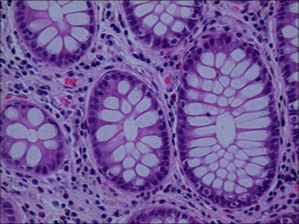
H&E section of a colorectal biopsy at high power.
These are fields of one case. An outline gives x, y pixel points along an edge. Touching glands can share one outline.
Crypts in the picture above:
7,105 0,112 0,161 22,165 33,175 51,173 66,151 59,126 32,105
18,0 18,34 39,61 60,65 86,52 94,31 89,0
109,71 95,84 88,109 94,157 99,171 122,188 144,190 168,170 163,115 152,91 141,80 126,72
123,0 131,30 155,50 171,47 186,35 202,8 202,0
199,223 194,217 185,213 181,214 175,209 155,210 151,211 147,214 140,214 131,222 131,223
227,31 188,54 176,131 186,175 200,194 231,208 254,203 267,189 279,134 259,53
280,0 281,7 275,16 277,49 281,55 279,66 286,83 292,139 298,157 298,0
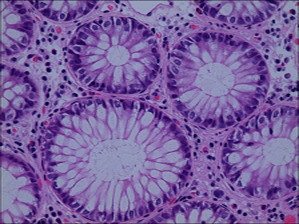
Crypts in the picture above:
0,0 0,52 13,54 27,47 32,36 33,20 25,13 19,0
0,64 0,120 15,122 32,106 35,88 28,80 27,72 22,73
0,152 0,223 28,223 27,219 39,205 40,179 30,165
29,0 41,13 54,20 74,20 95,4 95,0
62,108 43,134 42,166 57,196 86,218 123,223 135,213 147,216 186,182 190,146 160,110 132,99
80,26 71,37 68,62 84,84 105,92 144,90 156,76 158,48 151,31 133,18 105,17
236,220 225,207 200,201 176,205 160,212 148,223 236,223
182,42 170,55 166,75 182,115 201,126 223,127 253,111 266,93 268,75 250,44 221,33 200,33 192,42
194,0 207,15 245,26 270,17 277,9 277,0
295,107 273,105 228,136 222,153 224,173 245,194 273,199 298,185
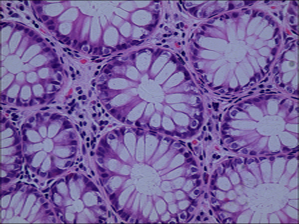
Crypts in the picture above:
0,22 0,101 17,105 46,102 60,79 61,62 55,51 31,27
0,111 0,223 105,223 107,209 85,176 70,173 58,179 48,198 19,178 23,163 48,178 73,163 76,133 67,118 37,113 19,130
32,0 59,41 93,55 138,44 158,15 158,0
106,133 98,143 95,165 127,223 178,223 195,209 199,175 181,144 135,128
96,77 99,98 123,123 144,123 151,130 189,138 202,123 201,99 177,54 154,46 126,60 115,56
180,0 190,13 207,20 189,41 190,58 206,83 228,94 266,73 275,53 277,28 269,17 248,7 256,0
297,99 260,95 229,108 222,137 239,157 225,160 210,179 218,223 298,223
290,40 282,51 273,71 275,81 280,86 298,95 298,41
Findings: benign colorectal glands without dysplasia.